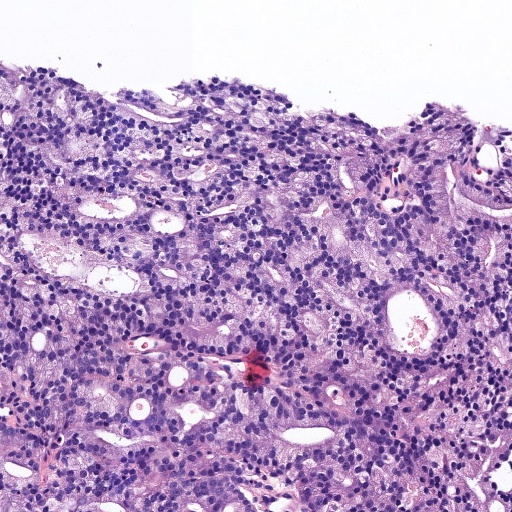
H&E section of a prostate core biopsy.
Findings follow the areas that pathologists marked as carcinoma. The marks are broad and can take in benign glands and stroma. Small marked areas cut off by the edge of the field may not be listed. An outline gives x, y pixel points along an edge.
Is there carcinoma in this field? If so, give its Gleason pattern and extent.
Yes: prostatic adenocarcinoma, Gleason pattern 4.
Pattern 4 in nearly all of the tissue.
There is a cribriform component.
Pattern 4:
0,71 0,511 510,511 482,483 511,434 511,132 341,138 239,91 133,103; excluding 260,401 274,388 276,382 280,380 286,389 292,391 298,396 301,396 306,401 318,404 329,412 335,413 343,418 347,418 355,422 365,432 370,433 372,436 376,437 381,441 384,441 393,448 399,449 413,456 418,457 420,460 424,462 424,464 428,468 431,469 425,470 420,468 419,466 411,465 401,458 393,456 392,454 377,446 356,444 353,441 349,440 348,438 344,436 341,436 333,430 329,430 325,428 319,422 313,420 309,414 306,414 302,412 301,410 292,408 284,408 282,406 271,407 268,405 263,405